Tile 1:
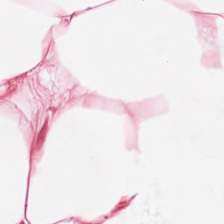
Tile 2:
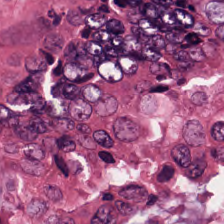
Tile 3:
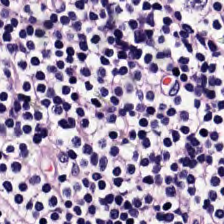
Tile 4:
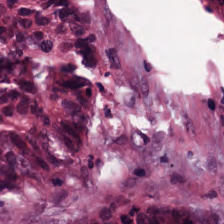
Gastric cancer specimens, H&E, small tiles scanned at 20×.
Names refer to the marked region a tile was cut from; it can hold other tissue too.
Tile 1: adipose tissue.
Tile 2: tumor epithelium.
Tile 3: lymphocyte aggregate.
Tile 4: tumor epithelium.